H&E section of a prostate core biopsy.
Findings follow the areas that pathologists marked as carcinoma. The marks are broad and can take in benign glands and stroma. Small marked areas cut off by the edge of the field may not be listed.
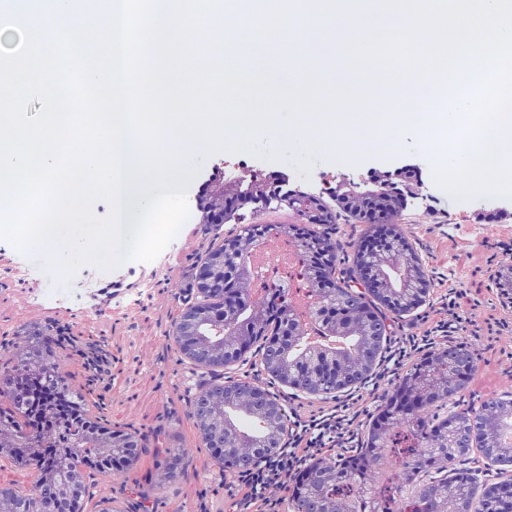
Diagnosis: adenocarcinoma
Gleason pattern 3: about 75% of the tissue